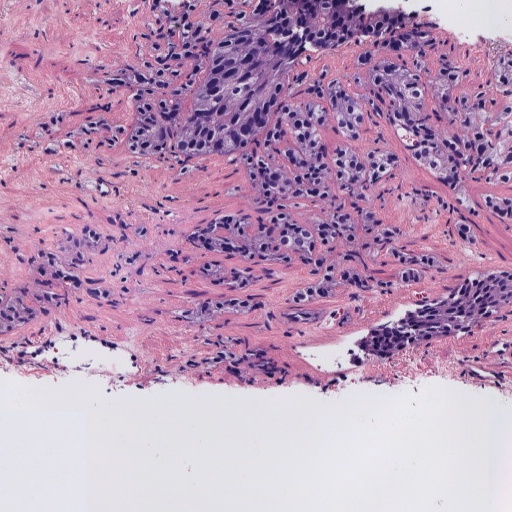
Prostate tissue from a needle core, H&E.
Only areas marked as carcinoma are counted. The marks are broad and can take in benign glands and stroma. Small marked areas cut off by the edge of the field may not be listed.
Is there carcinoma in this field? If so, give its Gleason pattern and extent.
Yes: prostatic adenocarcinoma, Gleason pattern 5.
Pattern 5 in about 65% of the tissue.